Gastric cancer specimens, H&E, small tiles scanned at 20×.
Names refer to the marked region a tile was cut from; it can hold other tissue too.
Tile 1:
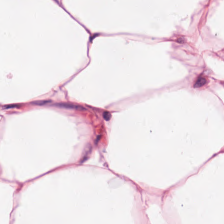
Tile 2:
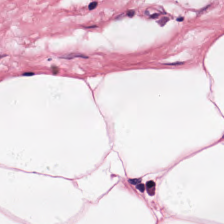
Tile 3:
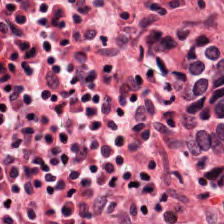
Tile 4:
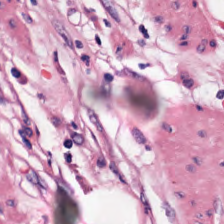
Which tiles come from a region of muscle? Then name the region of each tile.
Tile 4.
Tile 1: adipose tissue.
Tile 2: adipose tissue.
Tile 3: lymphocyte aggregate.
Tile 4: muscle.